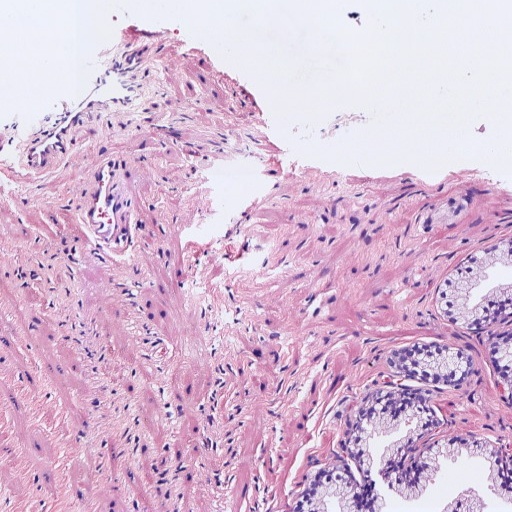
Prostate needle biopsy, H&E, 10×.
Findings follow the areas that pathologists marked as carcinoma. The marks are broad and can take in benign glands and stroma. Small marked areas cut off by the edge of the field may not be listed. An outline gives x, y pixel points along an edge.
Benign prostatic tissue; no carcinoma.